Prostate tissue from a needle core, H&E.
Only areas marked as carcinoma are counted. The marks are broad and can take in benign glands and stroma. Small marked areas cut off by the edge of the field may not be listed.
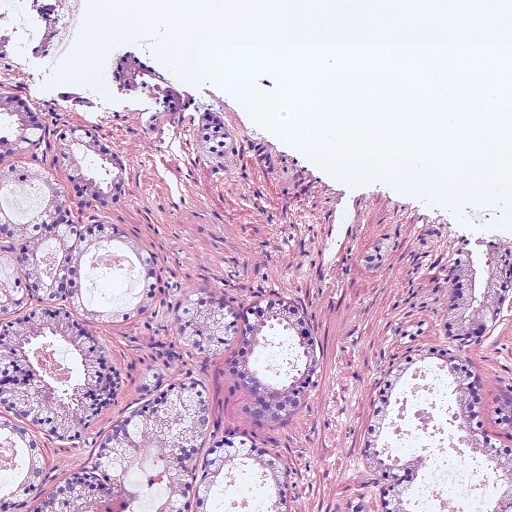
Diagnosis: prostatic adenocarcinoma
Gleason pattern 3: about 55% of the tissue